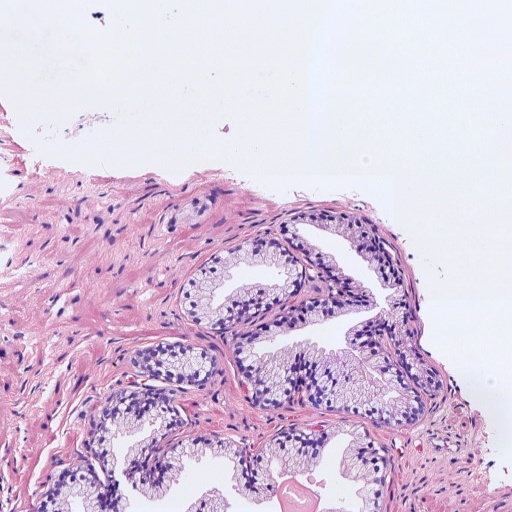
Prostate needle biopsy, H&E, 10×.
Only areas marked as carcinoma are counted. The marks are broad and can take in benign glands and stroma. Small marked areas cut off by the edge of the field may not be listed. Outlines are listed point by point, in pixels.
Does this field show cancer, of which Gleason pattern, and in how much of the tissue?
No carcinoma. Benign prostate.